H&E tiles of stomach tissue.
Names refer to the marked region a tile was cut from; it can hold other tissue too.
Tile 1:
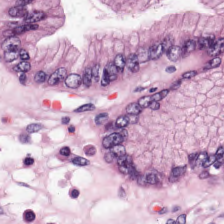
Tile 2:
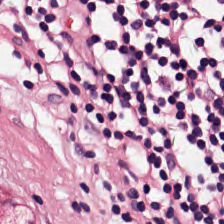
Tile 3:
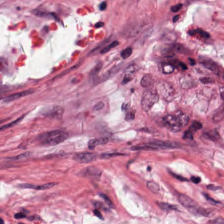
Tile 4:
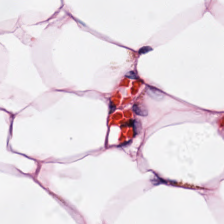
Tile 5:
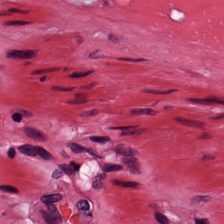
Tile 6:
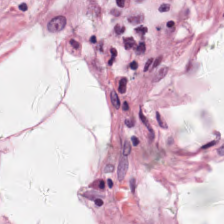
Tile 1: normal mucosa.
Tile 2: lymphocyte aggregate.
Tile 3: stroma.
Tile 4: adipose tissue.
Tile 5: muscle.
Tile 6: adipose tissue.